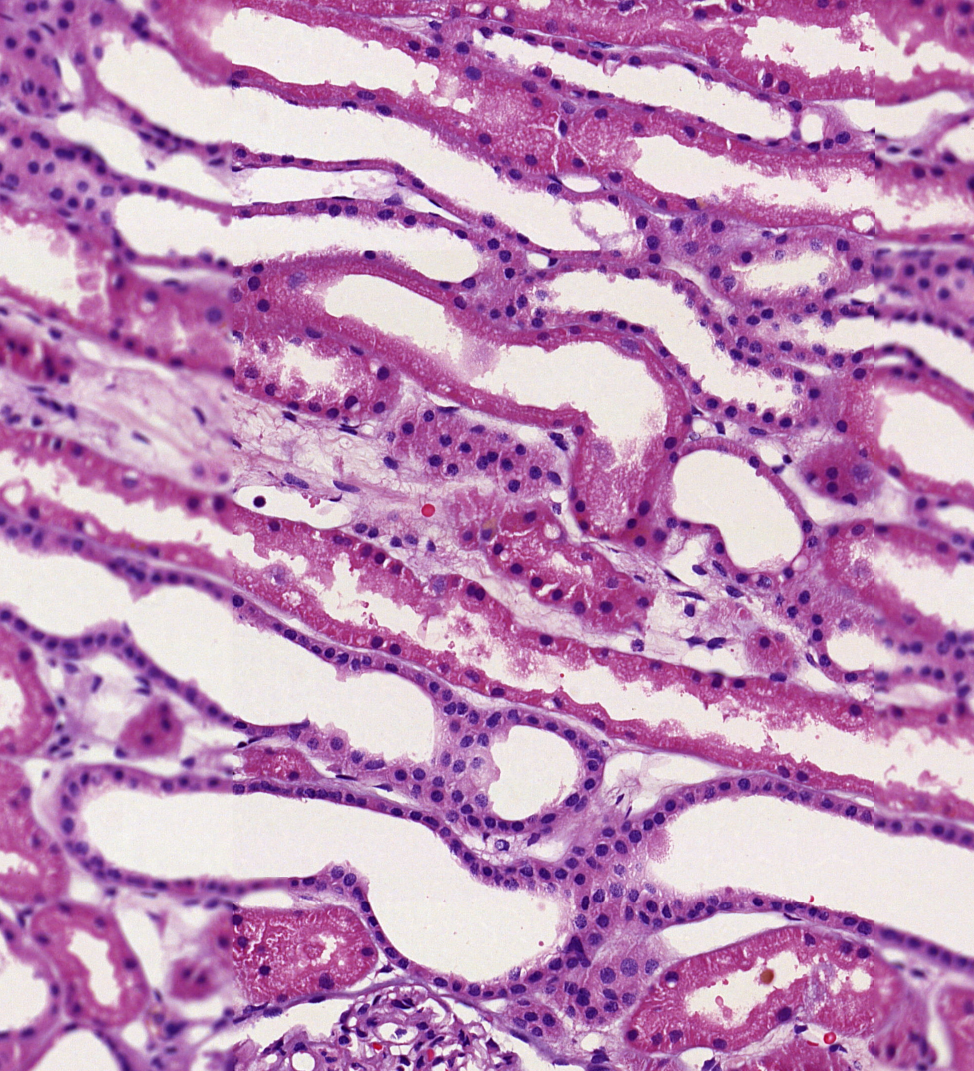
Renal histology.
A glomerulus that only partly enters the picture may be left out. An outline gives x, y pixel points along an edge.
No glomeruli in this field.